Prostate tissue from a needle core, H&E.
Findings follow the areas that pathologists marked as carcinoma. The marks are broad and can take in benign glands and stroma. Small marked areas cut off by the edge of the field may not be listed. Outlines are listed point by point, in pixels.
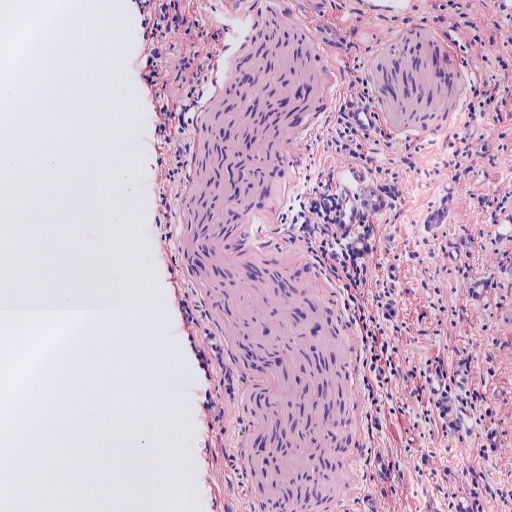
Adenocarcinoma, Gleason pattern 3 in about 10% and pattern 5 in about 10% of the tissue.
Pattern 3:
365,169 352,169 348,173 355,190 356,226 346,242 350,262 360,255 364,258 369,255 376,258 378,233 386,218 389,230 398,230 403,195 400,185 393,179 387,182 379,181 374,176 369,176
511,128 478,146 464,166 444,182 440,200 424,220 422,231 408,251 412,262 425,253 430,240 446,224 455,199 466,185 472,195 469,221 447,238 443,257 456,268 458,285 473,302 485,299 496,277 511,280
Pattern 5:
511,339 490,337 482,353 456,346 444,363 424,359 423,391 450,439 440,451 421,451 417,465 445,510 511,511